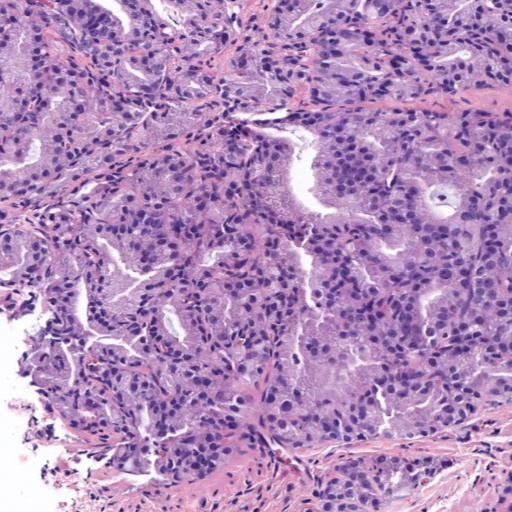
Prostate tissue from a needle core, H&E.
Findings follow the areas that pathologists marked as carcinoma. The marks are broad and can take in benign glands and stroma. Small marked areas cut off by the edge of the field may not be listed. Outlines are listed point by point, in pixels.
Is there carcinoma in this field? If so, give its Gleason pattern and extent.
Yes: prostatic adenocarcinoma, Gleason pattern 4.
Pattern 4 in nearly all of the tissue.
Pattern 4:
0,0 0,298 53,315 66,450 128,475 279,453 287,511 511,511 511,0